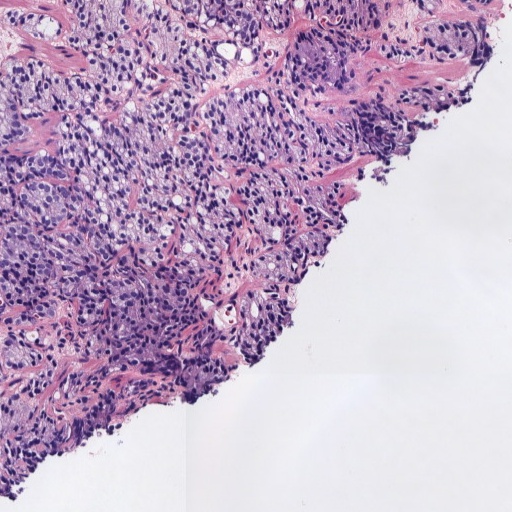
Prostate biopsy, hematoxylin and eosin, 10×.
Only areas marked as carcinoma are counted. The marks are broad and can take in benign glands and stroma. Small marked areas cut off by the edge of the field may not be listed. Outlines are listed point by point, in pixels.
Adenocarcinoma, Gleason pattern 4 in nearly all of the tissue.
No cribriform glands.
Pattern 4:
(0, 471) (257, 344) (334, 236) (361, 129) (419, 97) (477, 0) (0, 0)